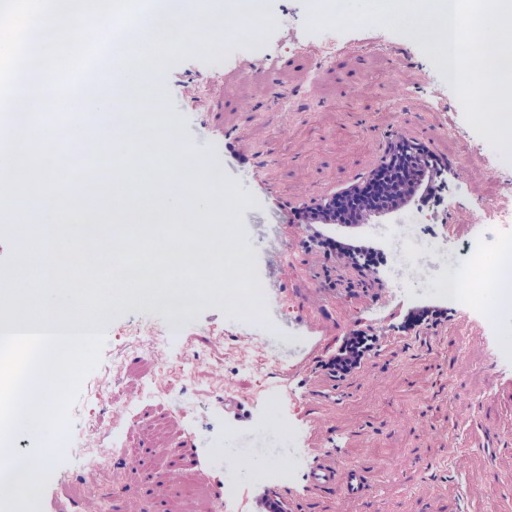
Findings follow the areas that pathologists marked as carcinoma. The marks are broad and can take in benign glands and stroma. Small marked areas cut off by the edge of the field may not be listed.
H&E section of a prostate core biopsy.
No carcinoma. Benign prostate.